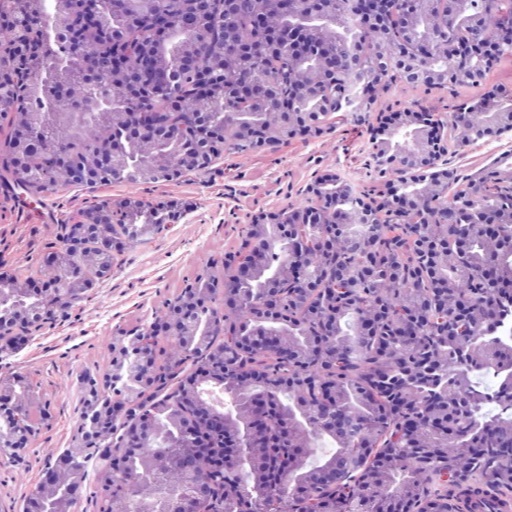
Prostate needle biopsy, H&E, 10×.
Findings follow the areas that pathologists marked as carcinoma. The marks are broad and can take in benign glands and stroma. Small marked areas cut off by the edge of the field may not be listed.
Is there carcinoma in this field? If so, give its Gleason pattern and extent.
Yes: adenocarcinoma, Gleason pattern 4.
Pattern 4 in nearly all of the tissue.
No cribriform glands.